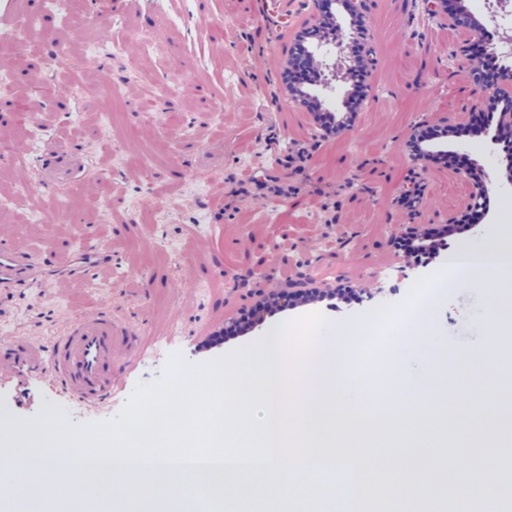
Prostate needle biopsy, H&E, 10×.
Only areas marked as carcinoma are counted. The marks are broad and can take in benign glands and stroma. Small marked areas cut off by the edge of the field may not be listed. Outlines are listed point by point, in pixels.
No carcinoma. Benign prostate.